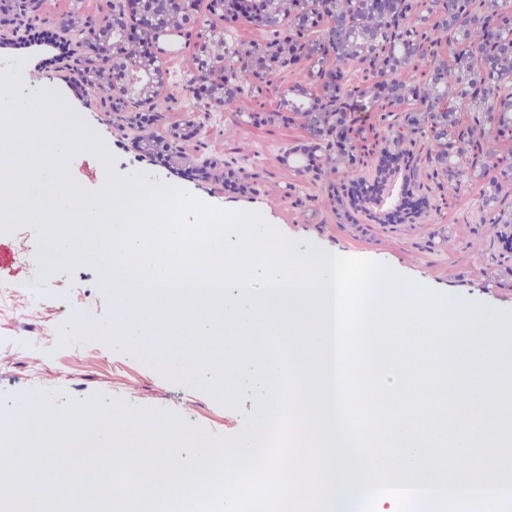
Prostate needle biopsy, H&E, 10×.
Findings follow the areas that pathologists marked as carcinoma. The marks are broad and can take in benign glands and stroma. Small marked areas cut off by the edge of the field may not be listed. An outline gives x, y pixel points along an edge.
Adenocarcinoma, Gleason pattern 4 in about 75% of the tissue.
Pattern 4:
0,0 2,29 74,41 63,77 138,160 239,196 297,181 372,247 346,189 418,141 439,220 416,250 446,260 473,186 468,227 511,229 511,0